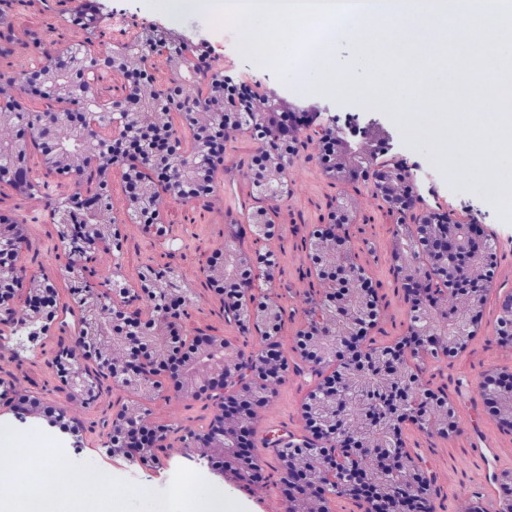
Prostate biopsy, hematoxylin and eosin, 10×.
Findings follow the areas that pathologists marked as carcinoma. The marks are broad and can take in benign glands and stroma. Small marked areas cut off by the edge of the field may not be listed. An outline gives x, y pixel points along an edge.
Adenocarcinoma, Gleason pattern 4 in nearly all of the tissue.
Pattern 4:
0,0 0,394 274,511 511,511 505,243 256,87 128,55 84,2